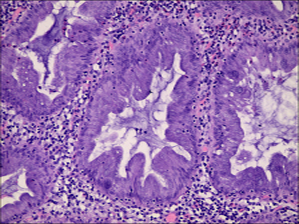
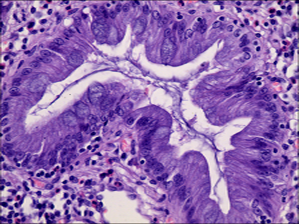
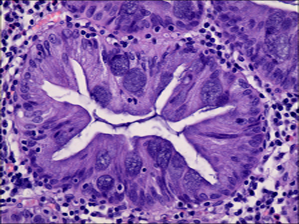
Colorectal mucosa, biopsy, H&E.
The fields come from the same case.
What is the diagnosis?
Serrated adenoma.